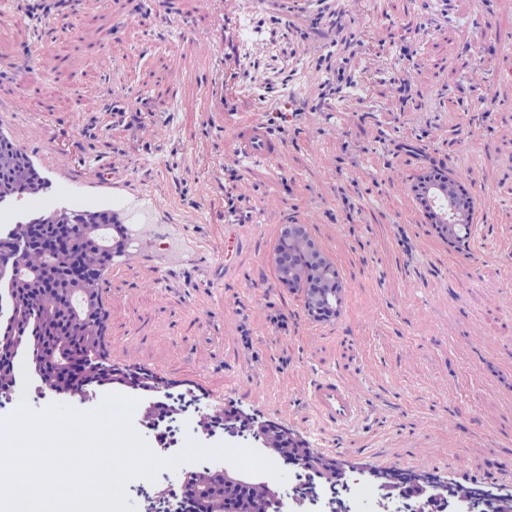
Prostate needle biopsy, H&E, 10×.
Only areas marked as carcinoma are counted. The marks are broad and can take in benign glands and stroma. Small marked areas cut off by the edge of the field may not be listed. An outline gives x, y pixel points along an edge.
Diagnosis: prostatic adenocarcinoma
Gleason pattern 4: about 20% of the tissue
Cribriform pattern: absent.
Pattern 4:
(150, 226) (116, 206) (63, 204) (0, 231) (0, 365) (28, 350) (31, 364) (88, 371) (98, 289) (146, 255)
(230, 0) (182, 0) (152, 30) (82, 72) (35, 108) (0, 109) (0, 205) (45, 195) (56, 183) (88, 189) (59, 177) (55, 152) (65, 132) (82, 116) (120, 96) (155, 59) (185, 45) (212, 18) (223, 15)
(288, 220) (273, 237) (270, 268) (274, 285) (280, 296) (292, 303) (305, 291) (306, 317) (311, 322) (332, 326) (345, 309) (352, 277) (350, 267) (329, 253) (314, 226) (302, 219)
(398, 144) (394, 148) (394, 155) (418, 165) (426, 172) (409, 179) (404, 188) (410, 208) (429, 225) (427, 230) (422, 230) (422, 238) (447, 242) (467, 252) (477, 253) (479, 243) (474, 231) (477, 216) (468, 179) (461, 166) (437, 148)